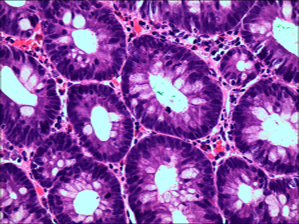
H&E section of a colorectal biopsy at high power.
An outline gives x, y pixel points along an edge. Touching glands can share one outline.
Epithelium:
(0, 0) (0, 31) (29, 36) (37, 12) (44, 15) (43, 45) (62, 75) (104, 80) (120, 68) (124, 33) (97, 0)
(0, 43) (0, 129) (19, 146) (45, 141) (31, 162) (32, 173) (49, 189) (57, 222) (125, 223) (116, 178) (84, 155) (69, 135) (51, 130) (60, 101) (50, 75) (29, 55)
(0, 164) (0, 223) (50, 223) (24, 172) (12, 163)
(72, 85) (68, 90) (68, 114) (80, 143) (97, 159) (118, 161) (132, 134) (123, 103) (106, 85)
(116, 0) (121, 8) (130, 12) (136, 10) (144, 16) (150, 10) (156, 11) (163, 19) (187, 30) (195, 26) (200, 33) (209, 34) (223, 32) (234, 26) (252, 0)
(137, 37) (121, 81) (125, 101) (145, 126) (191, 139) (206, 135) (216, 123) (222, 96) (216, 81) (208, 76) (208, 64) (164, 39)
(132, 147) (126, 179) (136, 223) (222, 223) (208, 201) (215, 188) (210, 163) (200, 150) (161, 135) (146, 136)
(220, 165) (218, 203) (229, 223) (298, 223) (298, 179) (268, 180) (261, 170) (237, 157)
(243, 46) (229, 50) (220, 63) (220, 69) (225, 79) (233, 85) (243, 85) (258, 73) (258, 62) (252, 58) (251, 54)
(261, 81) (234, 108) (229, 138) (268, 171) (298, 171) (298, 93) (270, 79)
(259, 0) (244, 20) (241, 35) (279, 76) (298, 82) (298, 0)
This is low-grade dysplasia (intraepithelial neoplasia).